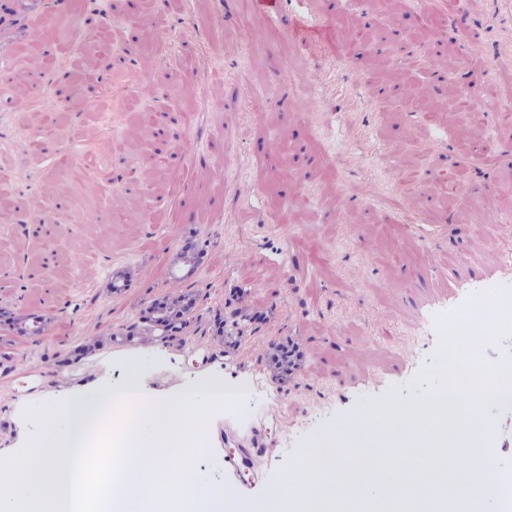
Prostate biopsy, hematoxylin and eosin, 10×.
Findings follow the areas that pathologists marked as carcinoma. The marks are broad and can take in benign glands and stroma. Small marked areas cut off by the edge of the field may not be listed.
Diagnosis: prostatic adenocarcinoma
Gleason pattern 4: about 10% of the tissue
No cribriform glands.